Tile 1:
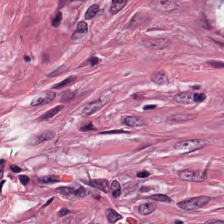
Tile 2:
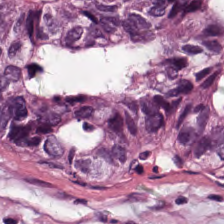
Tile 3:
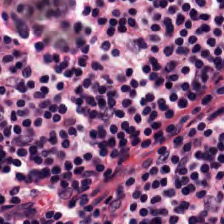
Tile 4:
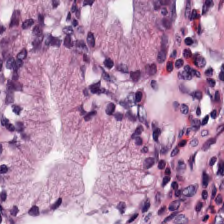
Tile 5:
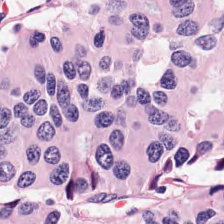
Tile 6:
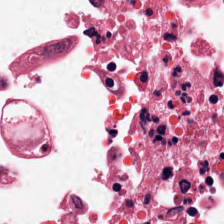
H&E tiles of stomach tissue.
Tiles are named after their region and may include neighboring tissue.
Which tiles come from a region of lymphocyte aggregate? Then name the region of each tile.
Tile 3.
Tile 1: stroma.
Tile 2: tumor epithelium.
Tile 3: lymphocyte aggregate.
Tile 4: normal mucosa.
Tile 5: tumor epithelium.
Tile 6: debris.